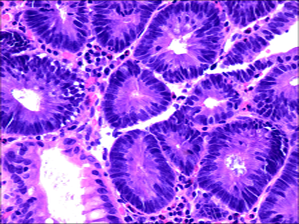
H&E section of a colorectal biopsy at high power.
Diagnosis: low-grade dysplasia (intraepithelial neoplasia).